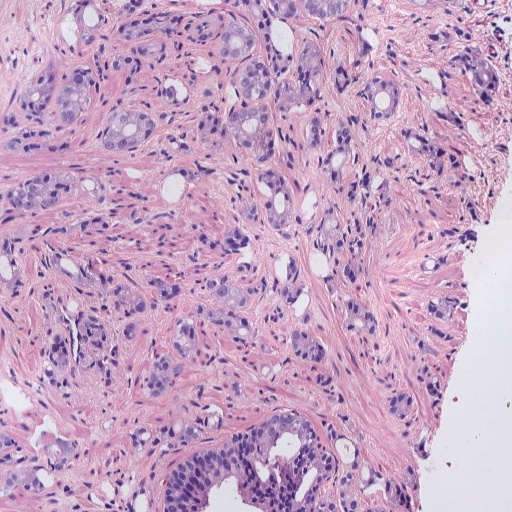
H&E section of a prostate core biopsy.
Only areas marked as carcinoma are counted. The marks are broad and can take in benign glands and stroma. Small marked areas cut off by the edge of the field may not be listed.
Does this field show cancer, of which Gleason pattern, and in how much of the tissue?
Yes: adenocarcinoma, Gleason pattern 3.
Pattern 3 in about 70% of the tissue.